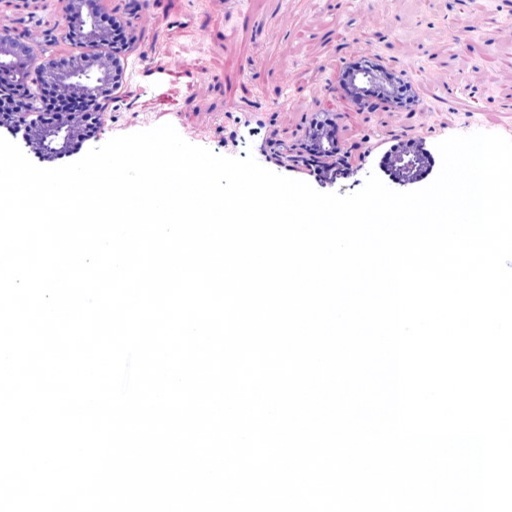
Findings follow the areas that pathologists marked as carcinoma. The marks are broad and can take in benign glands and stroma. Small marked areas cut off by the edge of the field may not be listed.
Prostate biopsy, hematoxylin and eosin, 10×.
Adenocarcinoma of the prostate, Gleason pattern 3 in about 25% of the tissue.